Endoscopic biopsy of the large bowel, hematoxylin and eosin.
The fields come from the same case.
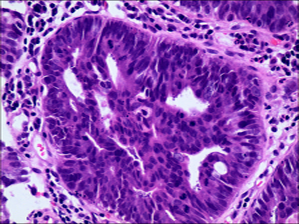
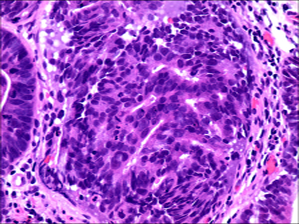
This is colorectal adenocarcinoma.